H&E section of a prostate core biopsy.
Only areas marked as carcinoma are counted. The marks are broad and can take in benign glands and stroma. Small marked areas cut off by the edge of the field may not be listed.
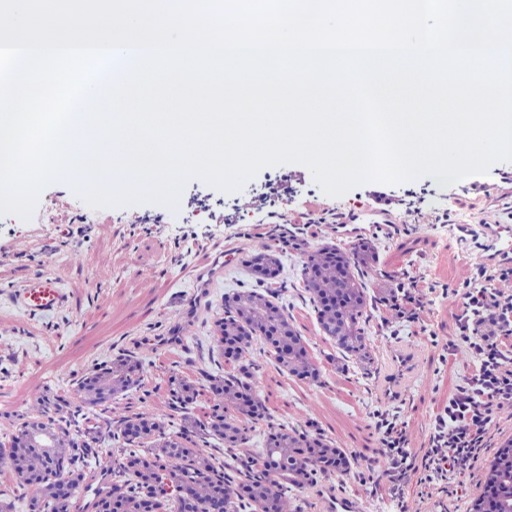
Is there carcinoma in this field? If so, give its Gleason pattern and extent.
Yes: adenocarcinoma, Gleason pattern 4.
Pattern 4 in about 40% of the tissue.